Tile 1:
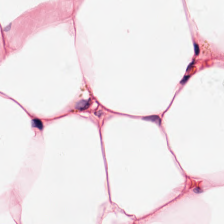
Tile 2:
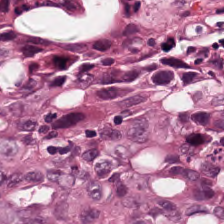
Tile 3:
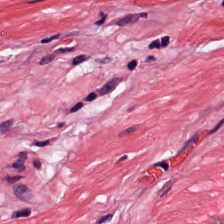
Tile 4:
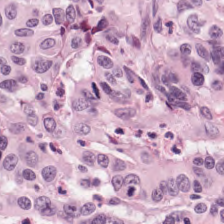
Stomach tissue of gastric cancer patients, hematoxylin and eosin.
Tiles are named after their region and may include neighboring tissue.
Tile 1: adipose tissue.
Tile 2: tumor epithelium.
Tile 3: muscle.
Tile 4: tumor epithelium.